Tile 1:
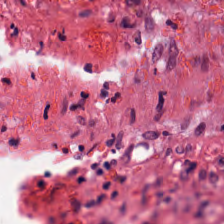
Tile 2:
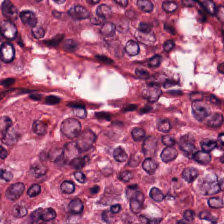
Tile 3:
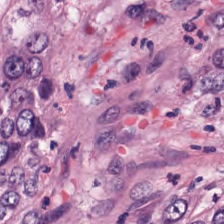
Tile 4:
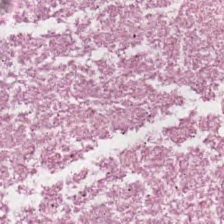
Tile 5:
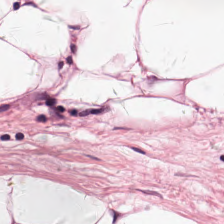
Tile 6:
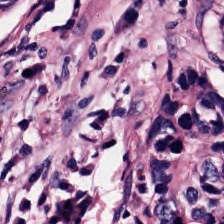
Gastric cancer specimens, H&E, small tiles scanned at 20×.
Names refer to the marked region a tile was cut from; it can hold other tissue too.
Tile 1: debris.
Tile 2: tumor epithelium.
Tile 3: tumor epithelium.
Tile 4: debris.
Tile 5: adipose tissue.
Tile 6: tumor epithelium.